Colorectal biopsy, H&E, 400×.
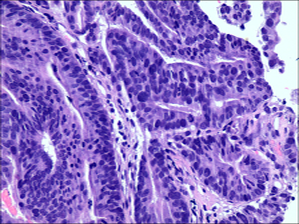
Diagnosis: adenocarcinoma.